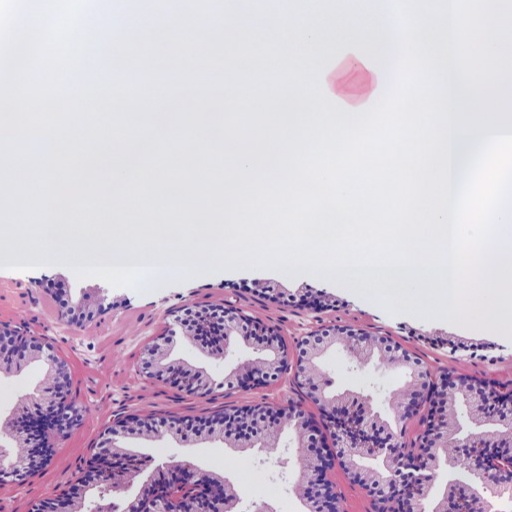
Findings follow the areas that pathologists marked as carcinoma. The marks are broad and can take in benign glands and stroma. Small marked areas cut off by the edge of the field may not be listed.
Prostate needle biopsy, H&E, 10×.
No carcinoma. Benign prostate.